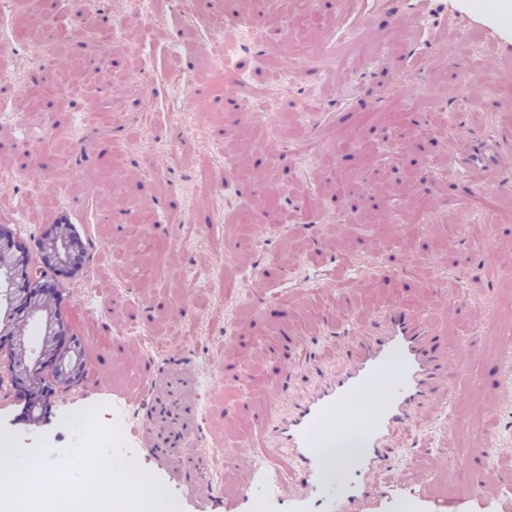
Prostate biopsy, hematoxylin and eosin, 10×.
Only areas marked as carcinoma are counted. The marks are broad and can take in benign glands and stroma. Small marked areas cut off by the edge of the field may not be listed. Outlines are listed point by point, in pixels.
Adenocarcinoma, Gleason pattern 3 in about 5% of the tissue.
Pattern 3:
(0, 208) (0, 364) (7, 354) (17, 386) (40, 406) (93, 389) (103, 346) (73, 327) (65, 295) (87, 260) (87, 227) (75, 212) (58, 211) (40, 231) (19, 237)